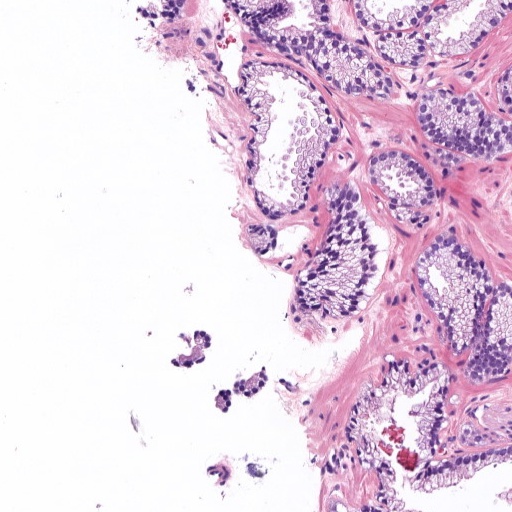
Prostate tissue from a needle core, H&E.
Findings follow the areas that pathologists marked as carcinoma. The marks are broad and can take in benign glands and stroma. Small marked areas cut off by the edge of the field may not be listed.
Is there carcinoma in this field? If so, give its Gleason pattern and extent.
Yes: prostatic adenocarcinoma, Gleason pattern 3.
Pattern 3 in nearly all of the tissue.